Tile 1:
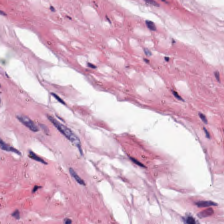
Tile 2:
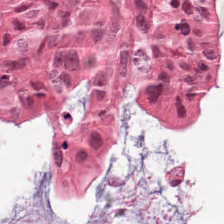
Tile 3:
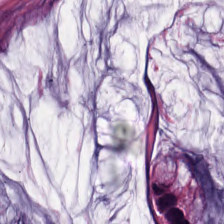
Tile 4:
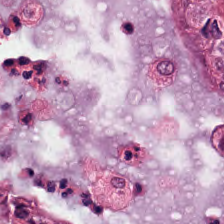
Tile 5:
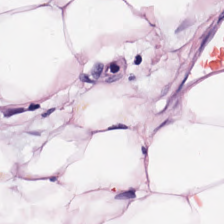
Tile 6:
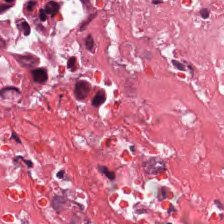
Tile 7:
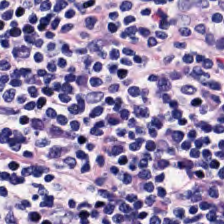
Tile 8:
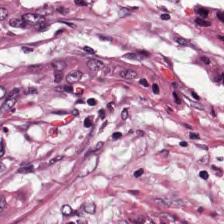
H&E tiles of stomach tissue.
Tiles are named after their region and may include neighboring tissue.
Tile 1: muscle.
Tile 2: tumor epithelium.
Tile 3: mucus.
Tile 4: mucus.
Tile 5: adipose tissue.
Tile 6: debris.
Tile 7: lymphocyte aggregate.
Tile 8: stroma.